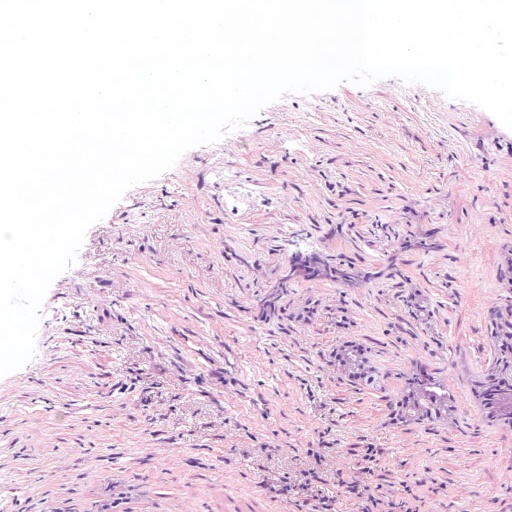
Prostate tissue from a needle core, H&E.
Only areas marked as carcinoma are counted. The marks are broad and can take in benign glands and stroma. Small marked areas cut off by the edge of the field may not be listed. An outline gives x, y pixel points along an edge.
Diagnosis: prostatic adenocarcinoma
Gleason pattern 4: about 35% of the tissue
No cribriform glands.
Pattern 4:
0,499 0,511 175,511 164,506 146,505 143,503 124,503 122,505 100,507 76,507 52,497
266,233 241,271 259,349 341,425 461,479 476,511 511,511 511,225 360,187